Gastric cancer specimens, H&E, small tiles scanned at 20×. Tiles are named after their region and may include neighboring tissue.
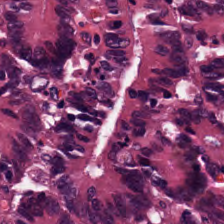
Region of tumor epithelium.
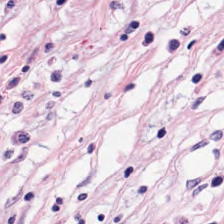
Region of stroma.
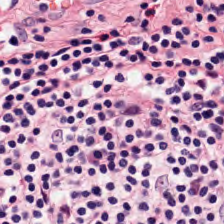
Region of lymphocyte aggregate.
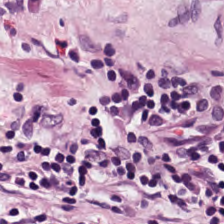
Region of lymphocyte aggregate.